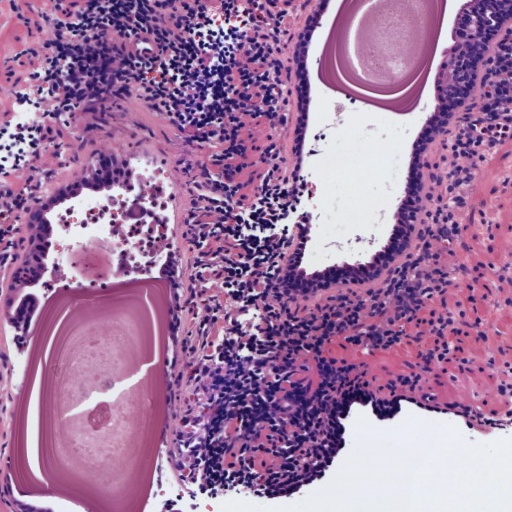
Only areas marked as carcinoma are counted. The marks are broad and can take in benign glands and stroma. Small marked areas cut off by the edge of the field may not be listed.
H&E section of a prostate core biopsy.
Benign prostatic tissue; no carcinoma.